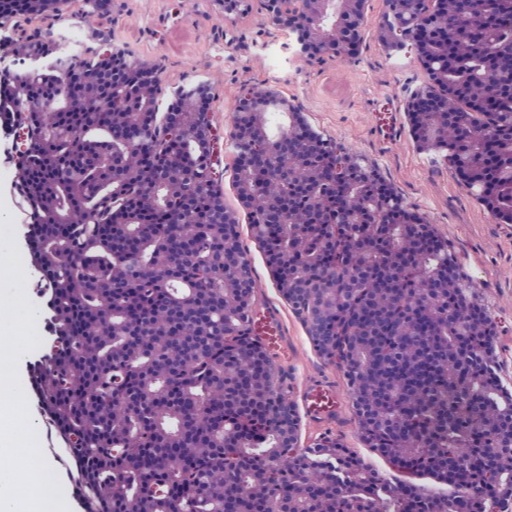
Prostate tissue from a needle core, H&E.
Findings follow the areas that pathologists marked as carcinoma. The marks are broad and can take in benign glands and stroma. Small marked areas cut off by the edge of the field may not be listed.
Diagnosis: adenocarcinoma of the prostate
Gleason pattern 4: about 80% of the tissue
There is a cribriform component.